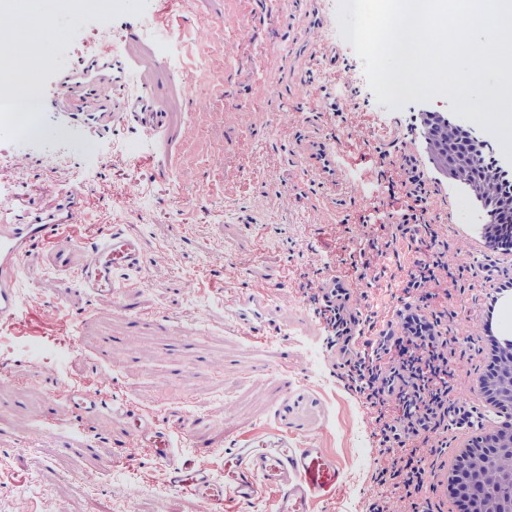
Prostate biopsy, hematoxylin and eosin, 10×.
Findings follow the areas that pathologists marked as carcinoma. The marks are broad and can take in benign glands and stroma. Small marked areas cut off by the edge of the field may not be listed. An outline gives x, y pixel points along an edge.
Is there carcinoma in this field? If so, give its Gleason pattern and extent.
Benign prostatic tissue; no carcinoma.